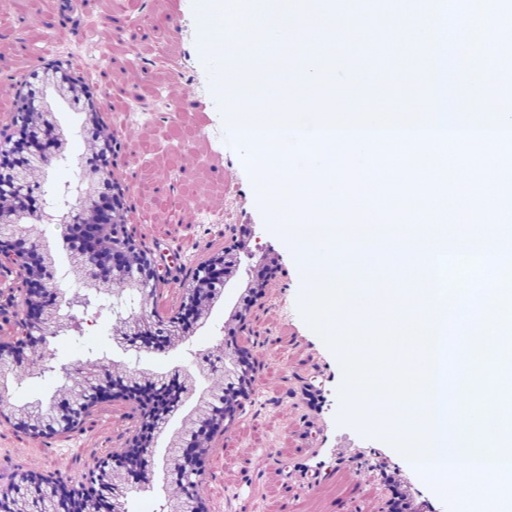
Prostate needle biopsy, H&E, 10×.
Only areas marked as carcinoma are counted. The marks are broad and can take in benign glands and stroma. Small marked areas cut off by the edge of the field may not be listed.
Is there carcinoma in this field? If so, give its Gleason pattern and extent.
Benign prostatic tissue; no carcinoma.